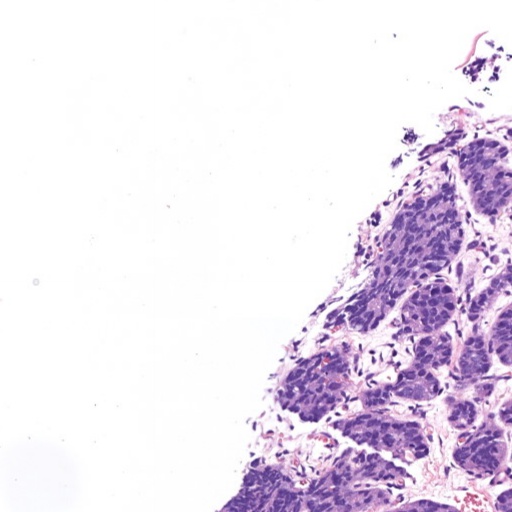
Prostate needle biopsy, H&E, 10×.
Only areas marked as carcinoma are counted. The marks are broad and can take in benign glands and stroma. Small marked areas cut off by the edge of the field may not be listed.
Diagnosis: adenocarcinoma of the prostate
Gleason pattern 5: about 80% of the tissue